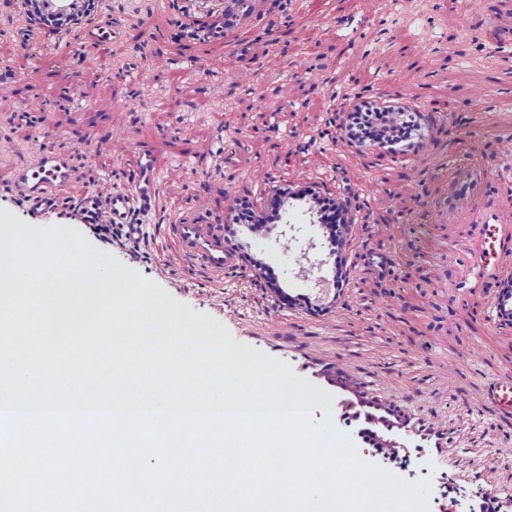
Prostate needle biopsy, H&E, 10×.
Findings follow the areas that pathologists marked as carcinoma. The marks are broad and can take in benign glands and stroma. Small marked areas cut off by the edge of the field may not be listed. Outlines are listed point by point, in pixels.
Benign prostatic tissue; no carcinoma.